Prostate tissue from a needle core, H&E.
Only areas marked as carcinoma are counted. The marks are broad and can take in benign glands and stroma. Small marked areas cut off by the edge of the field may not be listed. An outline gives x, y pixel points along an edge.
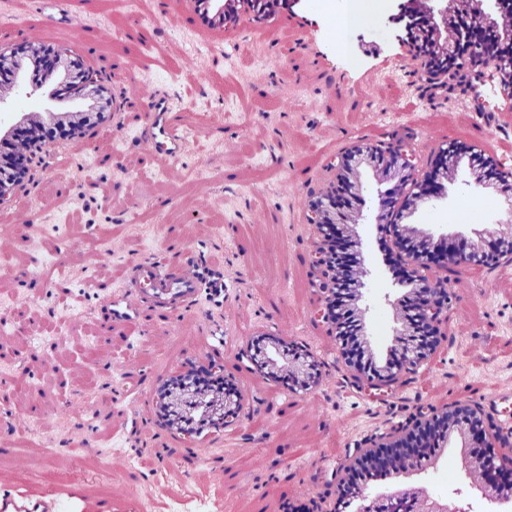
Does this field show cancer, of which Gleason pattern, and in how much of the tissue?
Benign prostatic tissue; no carcinoma.